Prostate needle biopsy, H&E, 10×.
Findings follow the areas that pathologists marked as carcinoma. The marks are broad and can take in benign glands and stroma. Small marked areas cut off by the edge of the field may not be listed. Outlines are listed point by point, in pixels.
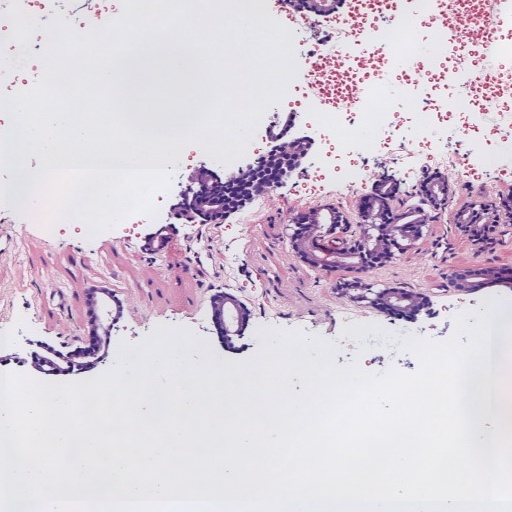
Adenocarcinoma of the prostate, Gleason pattern 3 in about 65% of the tissue.
Pattern 3:
511,95 495,95 466,131 443,139 441,151 425,134 418,141 381,139 377,153 341,156 337,148 323,155 331,170 358,169 342,187 329,187 313,160 211,197 189,226 131,240 116,255 59,248 58,240 23,233 0,214 0,313 45,313 58,306 79,306 80,313 407,306 415,299 478,299 481,291 503,290 511,284 511,161 478,168 465,137 482,135 487,147 511,144
296,0 320,15 336,15 374,33 397,18 401,5 411,5 416,0
417,24 425,42 430,29 444,29 447,44 466,44 467,37 480,37 480,31 488,30 488,23 495,22 495,8 488,7 488,0 434,0 434,11